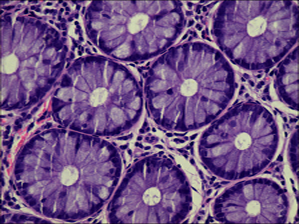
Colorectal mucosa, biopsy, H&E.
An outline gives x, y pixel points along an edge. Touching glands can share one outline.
Findings: benign colorectal glands without dysplasia.
Glands:
(5, 14) (0, 17) (0, 108) (14, 109) (43, 96) (60, 74) (63, 52) (57, 32) (49, 25) (24, 17) (12, 24)
(0, 216) (0, 223) (50, 223) (43, 219) (20, 214) (4, 214)
(30, 139) (16, 160) (15, 182) (34, 209) (55, 218) (83, 217) (110, 195) (120, 174) (120, 158) (110, 143) (63, 129)
(75, 61) (52, 99) (58, 121) (97, 135) (113, 135) (130, 127) (142, 105) (133, 76) (124, 66) (100, 57)
(85, 15) (92, 40) (107, 54) (122, 60) (141, 60) (158, 54) (171, 44) (182, 25) (175, 0) (92, 0)
(181, 171) (169, 159) (146, 157) (127, 171) (112, 199) (111, 223) (178, 223) (188, 210) (189, 197)
(206, 44) (172, 48) (149, 70) (145, 85) (149, 107) (165, 128) (197, 128) (212, 120) (232, 96) (232, 71) (222, 55)
(258, 105) (236, 106) (204, 132) (199, 150) (204, 163) (215, 174) (236, 179) (267, 164) (275, 149) (277, 135) (272, 119)
(214, 21) (220, 47) (249, 69) (273, 64) (298, 38) (298, 10) (290, 0) (224, 0)
(286, 198) (274, 182) (253, 179) (231, 187) (218, 197) (215, 212) (223, 223) (281, 223)
(298, 46) (287, 55) (282, 62) (277, 74) (277, 83) (281, 96) (286, 102) (297, 109)
(298, 130) (292, 136) (290, 150) (291, 162) (294, 171) (298, 176)